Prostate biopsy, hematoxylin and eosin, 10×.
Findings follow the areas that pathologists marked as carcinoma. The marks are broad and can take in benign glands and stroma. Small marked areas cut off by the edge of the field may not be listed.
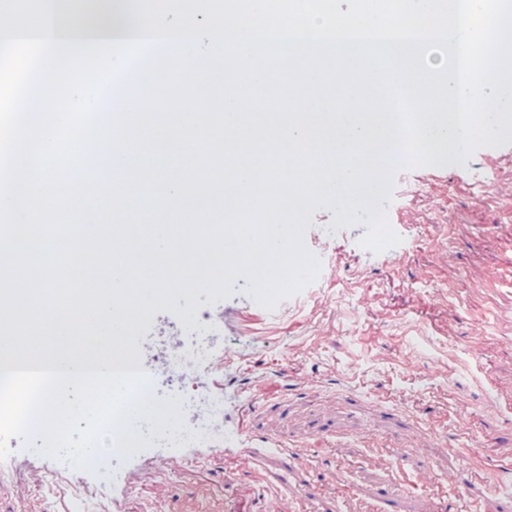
No carcinoma. Benign prostate.